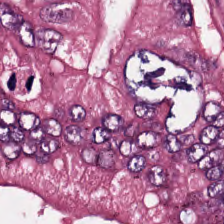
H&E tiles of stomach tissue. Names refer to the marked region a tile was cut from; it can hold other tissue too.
Tissue type: tumor epithelium.